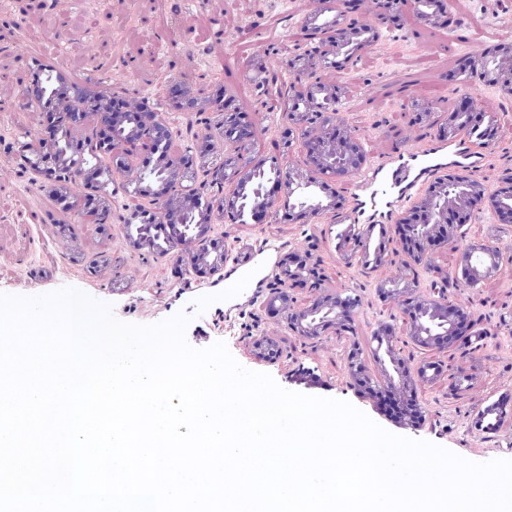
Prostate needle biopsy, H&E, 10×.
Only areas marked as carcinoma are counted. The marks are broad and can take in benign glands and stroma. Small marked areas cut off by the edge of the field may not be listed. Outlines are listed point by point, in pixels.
Adenocarcinoma, Gleason pattern 3 in nearly all of the tissue.
Pattern 3:
3,64 0,192 43,287 154,319 268,257 196,345 229,336 285,385 511,455 511,21 466,0 248,0 144,74